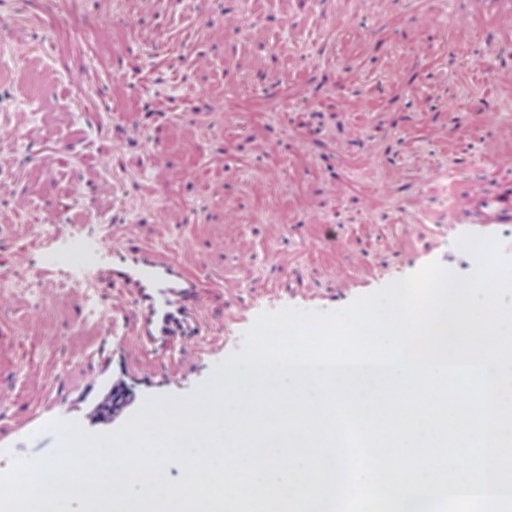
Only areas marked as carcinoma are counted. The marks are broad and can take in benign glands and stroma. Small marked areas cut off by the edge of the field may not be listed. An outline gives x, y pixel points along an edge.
H&E section of a prostate core biopsy.
Benign prostatic tissue; no carcinoma.